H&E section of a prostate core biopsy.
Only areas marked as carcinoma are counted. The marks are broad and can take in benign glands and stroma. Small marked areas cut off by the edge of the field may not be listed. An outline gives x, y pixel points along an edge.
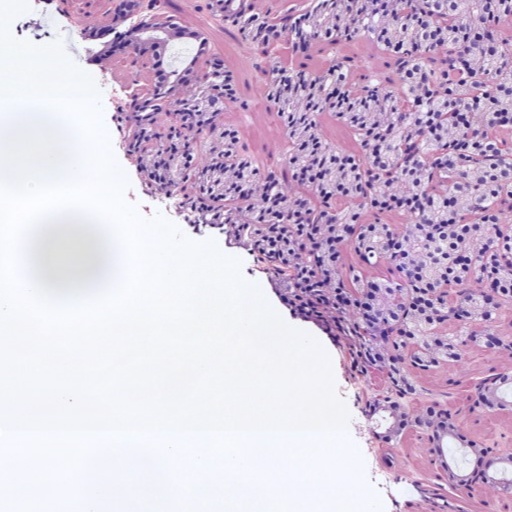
Adenocarcinoma, Gleason pattern 4 in about 70% of the tissue.
Pattern 4:
149,141 144,168 352,381 421,386 511,353 511,0 316,0